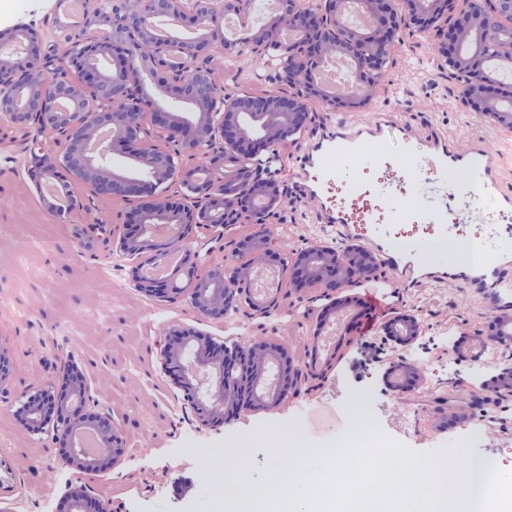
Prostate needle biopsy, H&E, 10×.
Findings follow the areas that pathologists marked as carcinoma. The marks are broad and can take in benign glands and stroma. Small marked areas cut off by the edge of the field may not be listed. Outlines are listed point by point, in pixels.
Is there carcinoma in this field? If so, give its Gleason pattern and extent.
Yes: adenocarcinoma, Gleason pattern 3.
Pattern 3 in nearly all of the tissue.
Pattern 3:
0,44 0,511 121,511 122,422 208,439 322,364 375,381 414,444 511,408 511,257 417,269 372,236 368,187 317,174 326,144 398,137 445,223 396,241 491,240 488,218 511,240 511,0 59,0; excluding 440,163 451,162 455,165 461,163 466,158 480,158 481,174 499,195 500,208 498,210 489,210 485,214 476,213 475,199 478,196 471,188 440,189